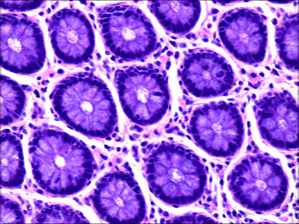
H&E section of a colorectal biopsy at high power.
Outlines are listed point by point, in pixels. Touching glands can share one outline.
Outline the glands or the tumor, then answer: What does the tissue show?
Glands:
(0, 8) (27, 10) (36, 8) (41, 0) (0, 0)
(0, 15) (0, 66) (18, 74) (39, 70) (44, 62) (42, 32) (26, 18)
(0, 75) (0, 123) (9, 124) (18, 119) (23, 105) (23, 90) (17, 82)
(4, 129) (0, 131) (0, 187) (16, 188) (20, 187) (24, 175) (20, 140)
(0, 196) (0, 223) (24, 223) (18, 204) (16, 202) (11, 202) (3, 196)
(35, 134) (29, 145) (37, 183) (48, 192) (72, 194) (85, 188) (95, 163) (84, 143) (52, 129)
(37, 216) (37, 223) (88, 223) (79, 211) (72, 211) (61, 205) (54, 205)
(46, 19) (51, 44) (63, 61) (77, 63) (91, 57) (94, 44) (91, 26) (78, 10) (62, 9)
(64, 78) (50, 95) (56, 119) (89, 138) (109, 139) (116, 126) (116, 108) (106, 86) (89, 78)
(105, 175) (90, 196) (101, 217) (108, 223) (140, 223) (144, 215) (143, 196) (133, 174) (114, 171)
(100, 13) (102, 32) (113, 53) (112, 59) (118, 57) (120, 61) (142, 61) (157, 47) (152, 26) (139, 9) (117, 6)
(117, 70) (115, 77) (118, 80) (119, 98) (127, 116) (142, 125) (157, 121) (165, 112) (168, 100) (164, 71) (153, 69) (140, 72) (133, 67) (125, 71)
(163, 141) (144, 159) (148, 162) (150, 190) (173, 206) (195, 201) (206, 186) (207, 168) (182, 147)
(150, 11) (164, 29) (179, 34) (185, 33) (192, 27) (200, 11) (199, 0) (152, 0)
(166, 221) (166, 223) (217, 223) (209, 217) (195, 213) (184, 214)
(189, 50) (184, 58) (185, 66) (181, 75) (188, 90) (195, 96) (204, 98) (225, 95) (234, 84) (231, 68) (213, 51) (194, 53)
(231, 103) (205, 105) (194, 111) (187, 126) (195, 140) (212, 155) (232, 155) (240, 145) (243, 126)
(241, 10) (220, 22) (219, 34) (223, 43) (237, 58) (250, 64) (263, 58) (267, 32) (256, 13)
(267, 153) (243, 160) (227, 177) (233, 198) (250, 210) (278, 208) (286, 193) (287, 176)
(287, 91) (265, 97) (254, 106) (258, 130) (267, 142) (280, 149) (298, 147) (298, 107)
(298, 13) (277, 28) (275, 35) (280, 57) (288, 68) (298, 68)
Normal mucosa.